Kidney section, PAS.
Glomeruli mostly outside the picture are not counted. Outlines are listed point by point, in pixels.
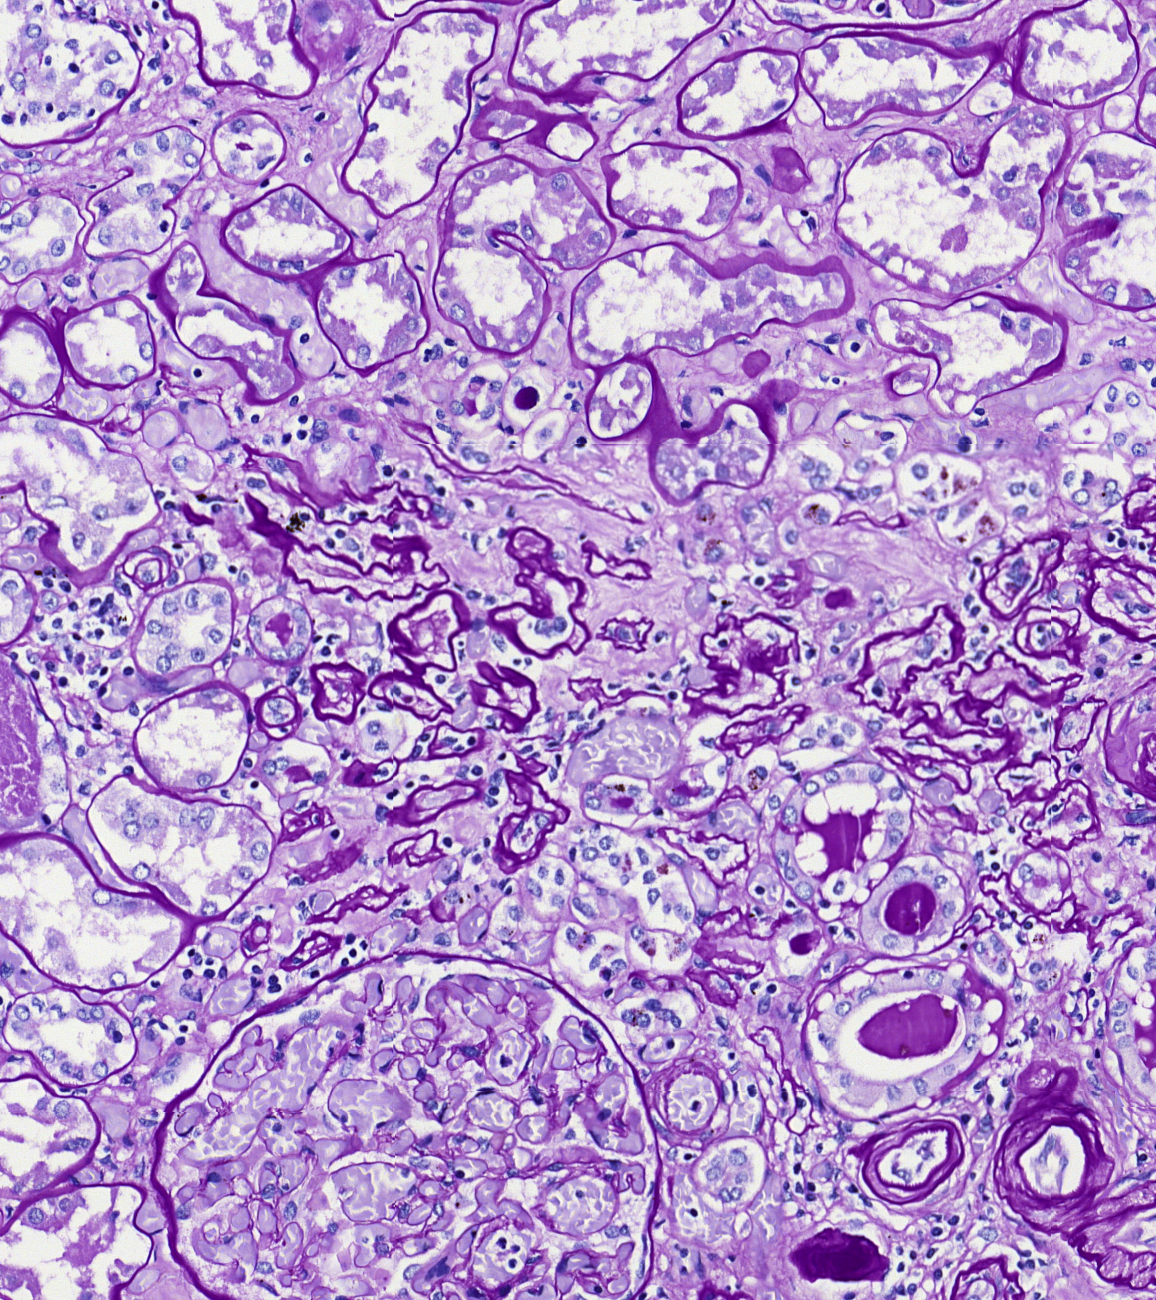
One non-sclerosed glomerulus.
Non-sclerosed:
- (628, 1051) (563, 982) (475, 952) (348, 964) (187, 1063) (134, 1136) (148, 1229) (212, 1299) (630, 1299) (663, 1223) (cut by the edge)